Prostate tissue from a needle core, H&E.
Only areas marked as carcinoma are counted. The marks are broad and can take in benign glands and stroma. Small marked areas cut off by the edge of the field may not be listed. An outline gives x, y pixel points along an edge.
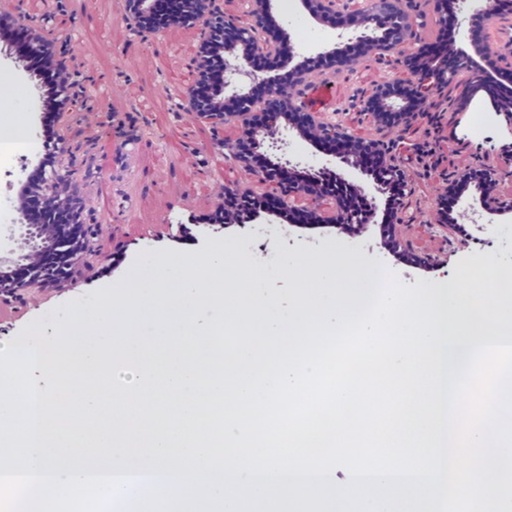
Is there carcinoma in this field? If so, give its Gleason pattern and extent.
No carcinoma. Benign prostate.